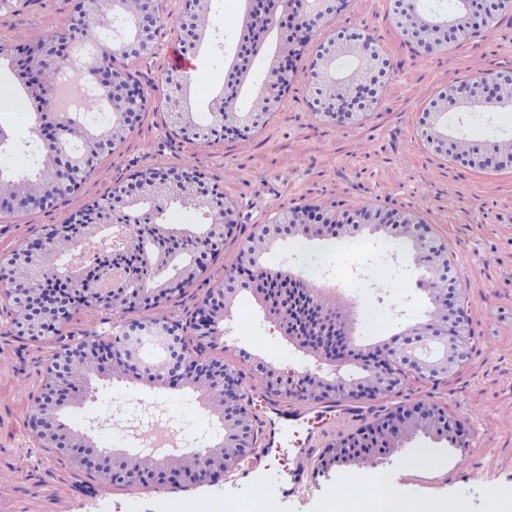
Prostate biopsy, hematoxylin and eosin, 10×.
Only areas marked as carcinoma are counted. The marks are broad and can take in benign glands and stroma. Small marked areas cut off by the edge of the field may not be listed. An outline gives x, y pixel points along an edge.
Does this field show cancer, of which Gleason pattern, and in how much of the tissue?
Yes: prostatic adenocarcinoma, Gleason pattern 4.
Pattern 4 in about 85% of the tissue.
Cribriform glands are present.
Pattern 4:
(0, 0) (0, 63) (40, 143) (34, 173) (0, 166) (0, 328) (36, 357) (23, 420) (33, 446) (109, 489) (212, 482) (259, 448) (248, 385) (301, 406) (386, 408) (305, 486) (414, 433) (473, 444) (476, 415) (441, 386) (477, 362) (485, 336) (494, 352) (511, 337) (511, 263) (496, 266) (501, 294) (473, 306) (445, 227) (359, 171) (397, 161) (406, 139) (453, 180) (511, 178) (511, 135) (442, 129) (466, 110) (511, 110) (511, 58) (404, 105) (385, 95) (407, 68) (486, 41) (511, 0) (455, 0) (444, 18) (387, 0) (372, 29) (356, 16) (363, 0) (242, 0) (235, 41) (216, 45) (228, 62) (204, 118) (193, 75) (214, 0)